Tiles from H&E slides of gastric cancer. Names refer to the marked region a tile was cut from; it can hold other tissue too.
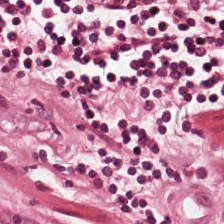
Tissue class: lymphocyte aggregate.